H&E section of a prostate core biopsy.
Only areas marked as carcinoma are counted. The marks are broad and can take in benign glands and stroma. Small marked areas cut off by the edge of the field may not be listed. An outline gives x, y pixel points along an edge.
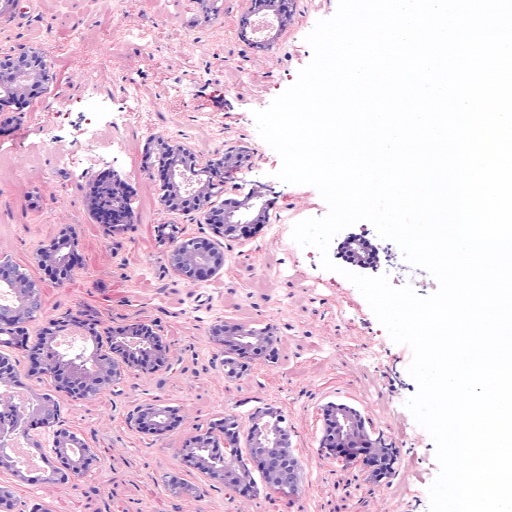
Adenocarcinoma, Gleason pattern 3 in about 25% of the tissue.
Pattern 3:
272,185 255,181 235,198 212,197 190,215 160,220 150,241 171,283 149,314 126,326 97,324 68,300 66,287 85,261 71,223 30,254 0,260 0,511 25,511 35,489 81,479 127,437 179,431 187,413 173,401 184,391 167,372 173,356 199,349 250,359 268,348 261,324 223,326 216,298 223,265 274,215